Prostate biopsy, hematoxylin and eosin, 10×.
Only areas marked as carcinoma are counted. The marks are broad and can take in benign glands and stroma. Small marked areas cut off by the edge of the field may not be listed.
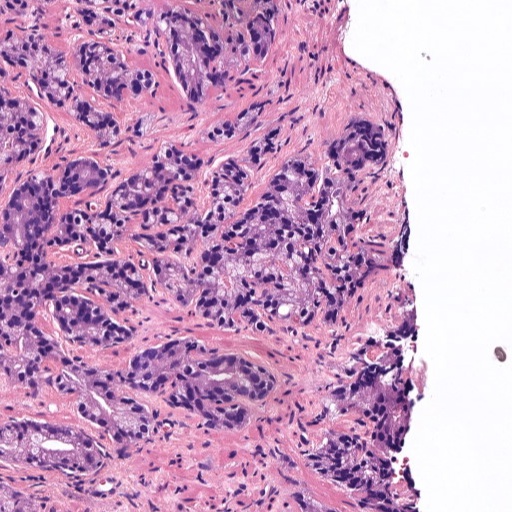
Prostatic adenocarcinoma, Gleason pattern 4 in nearly all of the tissue.